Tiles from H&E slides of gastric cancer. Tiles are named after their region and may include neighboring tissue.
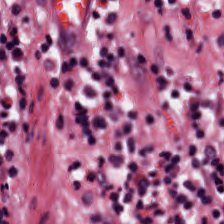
Region of lymphocyte aggregate.
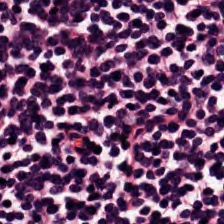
Region of lymphocyte aggregate.
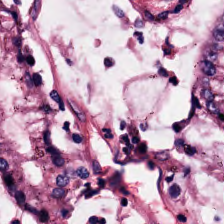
Region of tumor epithelium.
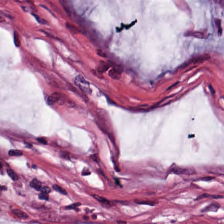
Region of mucin.
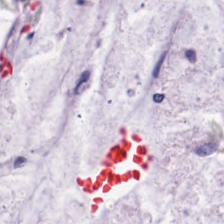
Region of mucin.
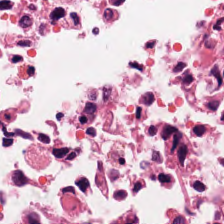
Region of debris.